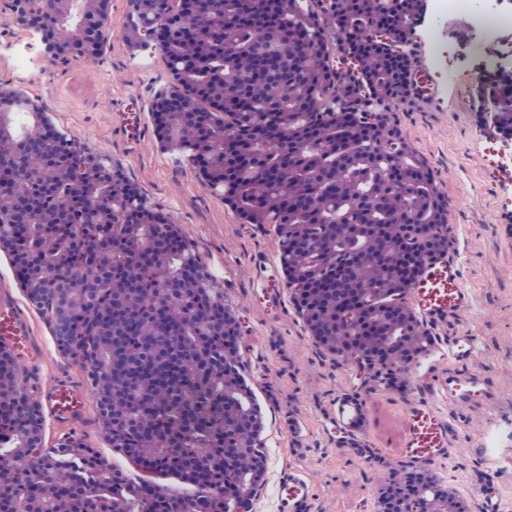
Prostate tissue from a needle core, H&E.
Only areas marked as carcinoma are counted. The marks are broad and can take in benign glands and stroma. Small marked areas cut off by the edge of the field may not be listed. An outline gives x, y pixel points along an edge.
Adenocarcinoma, Gleason pattern 4 in about 65% of the tissue.
Cribriform glands are present.
Pattern 4:
0,93 0,511 250,511 267,434 208,261 128,168
0,0 0,16 7,10 63,63 91,65 109,55 116,0
135,0 125,39 160,83 158,154 192,165 271,242 284,306 345,377 327,412 337,438 365,434 376,394 398,407 401,451 432,397 407,378 425,330 404,294 455,245 438,176 396,115 414,111 411,44 431,0
373,502 373,511 481,511 477,504 450,489 437,472 425,466 406,464 401,455 396,455 397,464 387,474